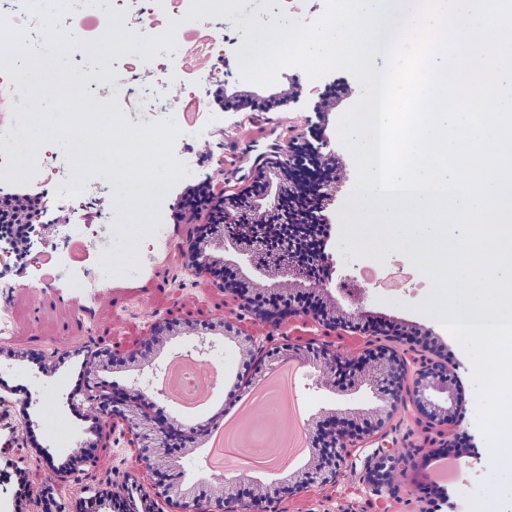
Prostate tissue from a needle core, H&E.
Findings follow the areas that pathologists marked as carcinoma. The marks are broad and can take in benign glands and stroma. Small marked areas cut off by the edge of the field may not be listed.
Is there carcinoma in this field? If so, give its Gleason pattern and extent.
Benign prostatic tissue; no carcinoma.